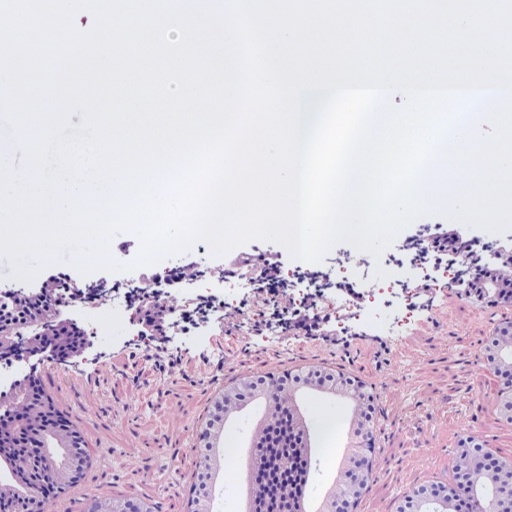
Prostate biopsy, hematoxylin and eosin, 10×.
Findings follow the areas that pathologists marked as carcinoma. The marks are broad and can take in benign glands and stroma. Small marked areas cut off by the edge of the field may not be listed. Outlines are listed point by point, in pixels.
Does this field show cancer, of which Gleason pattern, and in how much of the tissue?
Yes: adenocarcinoma of the prostate, Gleason pattern 4.
Pattern 4 in about 40% of the tissue.
Cribriform glands are present.
Pattern 4:
0,391 0,511 163,511 146,491 96,476 83,418 54,363
185,410 181,511 215,511 223,434 242,412 254,413 244,450 243,511 363,511 374,498 388,427 377,392 358,369 328,359 268,358 216,369
510,278 479,275 466,282 458,293 462,301 491,317 470,329 466,339 468,349 486,365 493,378 481,426 454,428 447,440 444,467 406,480 387,511 427,511 428,507 435,511 511,511